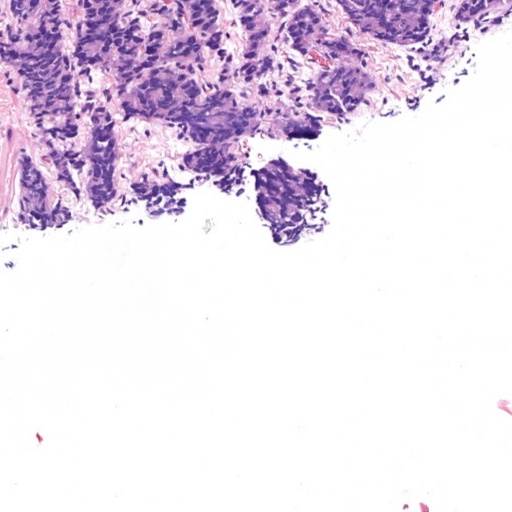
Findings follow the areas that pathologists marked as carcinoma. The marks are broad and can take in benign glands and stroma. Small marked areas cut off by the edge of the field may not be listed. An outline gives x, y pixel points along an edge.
Prostate biopsy, hematoxylin and eosin, 10×.
Prostatic adenocarcinoma, Gleason pattern 5 in about 70% of the tissue.
Pattern 5:
(29, 232) (52, 231) (58, 195) (83, 203) (88, 182) (91, 214) (108, 215) (120, 130) (129, 121) (187, 140) (214, 139) (179, 161) (190, 181) (237, 178) (250, 141) (265, 139) (270, 121) (232, 92) (239, 76) (255, 91) (274, 75) (279, 41) (316, 66) (305, 111) (352, 118) (374, 99) (373, 63) (339, 41) (338, 28) (348, 25) (380, 45) (407, 44) (429, 35) (442, 0) (0, 0) (0, 78) (33, 119) (15, 170)